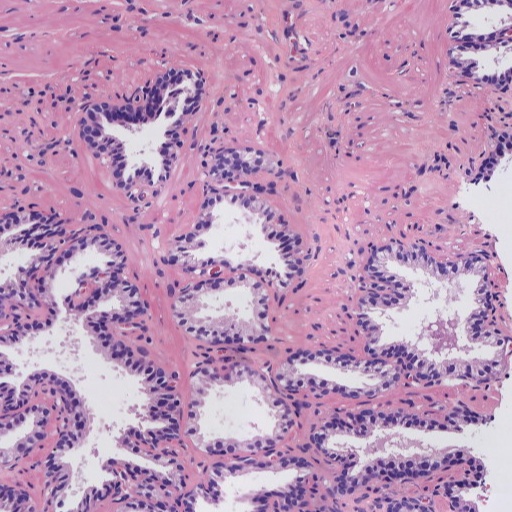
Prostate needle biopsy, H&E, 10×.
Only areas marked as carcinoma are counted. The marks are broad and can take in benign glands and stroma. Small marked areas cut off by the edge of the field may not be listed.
Benign prostatic tissue; no carcinoma.